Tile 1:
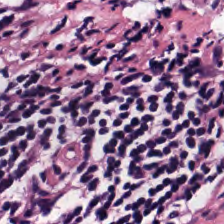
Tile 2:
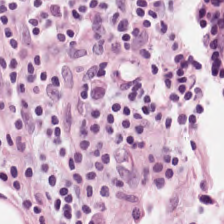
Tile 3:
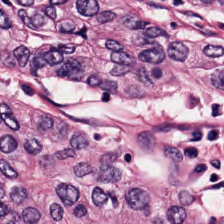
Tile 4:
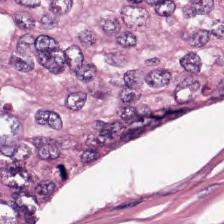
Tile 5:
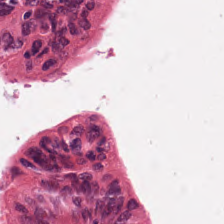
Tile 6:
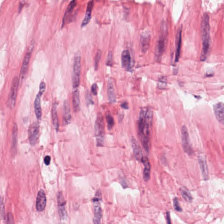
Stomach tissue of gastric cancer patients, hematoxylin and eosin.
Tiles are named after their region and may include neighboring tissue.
Tile 1: lymphocyte aggregate.
Tile 2: lymphocyte aggregate.
Tile 3: tumor epithelium.
Tile 4: tumor epithelium.
Tile 5: tumor epithelium.
Tile 6: muscle.